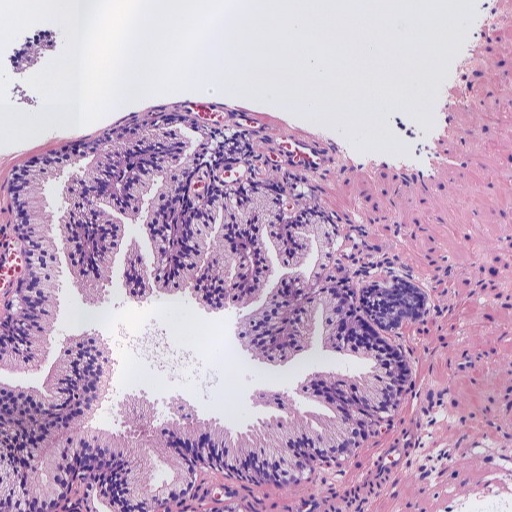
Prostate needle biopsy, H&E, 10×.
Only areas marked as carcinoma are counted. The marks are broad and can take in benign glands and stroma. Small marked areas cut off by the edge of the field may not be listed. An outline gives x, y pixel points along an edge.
No carcinoma. Benign prostate.